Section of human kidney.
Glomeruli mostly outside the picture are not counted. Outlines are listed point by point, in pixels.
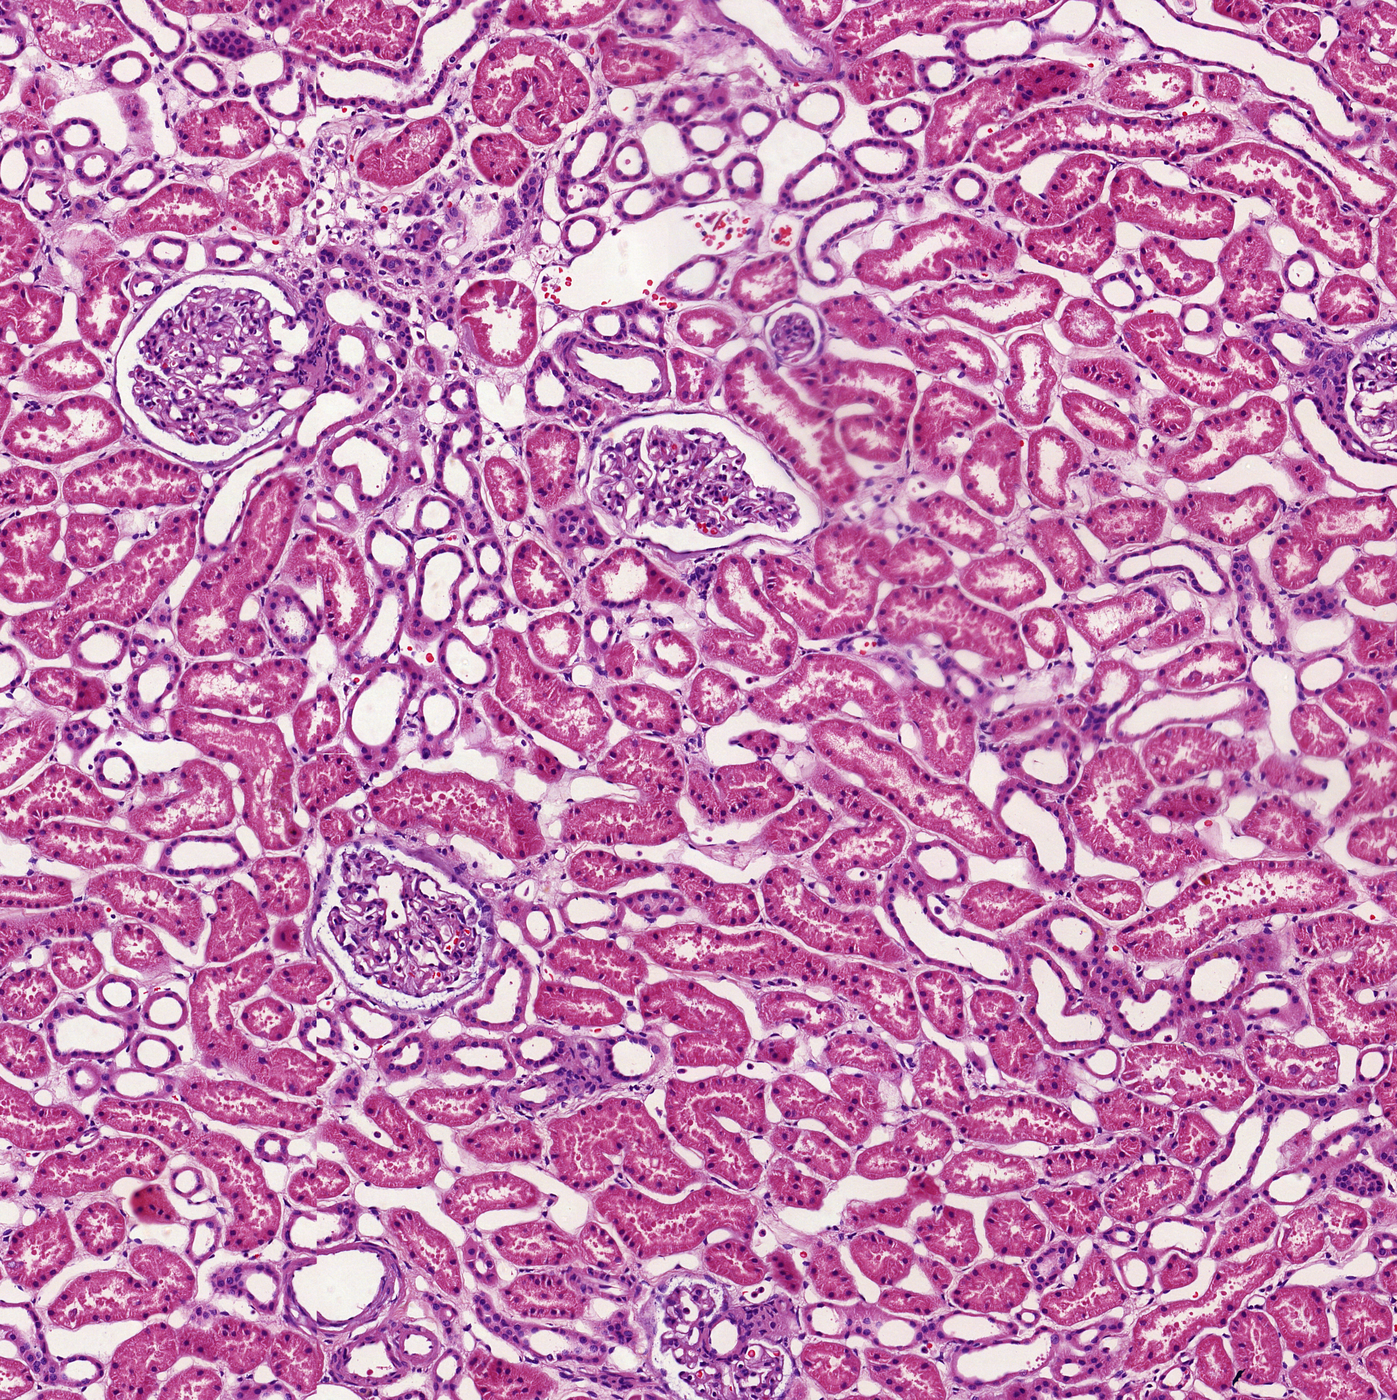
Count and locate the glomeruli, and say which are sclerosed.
5 glomeruli, none sclerotic.
Non-sclerosed:
- 273,274 243,266 202,270 153,292 122,322 107,353 105,388 140,441 167,463 235,461 309,395 324,366 316,335
- 341,837 305,905 312,933 336,974 356,995 396,1010 430,1010 460,996 489,962 492,910 479,889 388,832 363,828
- 574,475 587,521 634,554 675,561 772,557 815,534 804,482 773,443 733,412 637,409 595,431
- 658,1285 645,1315 646,1348 658,1380 676,1399 780,1396 795,1349 781,1313 751,1292 690,1271 (cut by the edge)
- 1386,327 1354,339 1329,356 1319,394 1328,424 1352,450 1380,465 1396,467 1396,328 (cut by the edge)